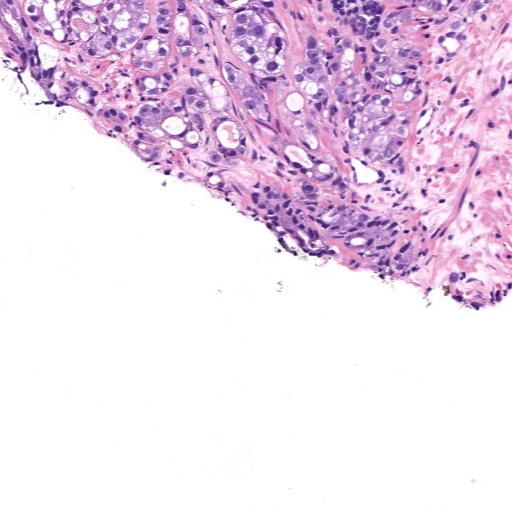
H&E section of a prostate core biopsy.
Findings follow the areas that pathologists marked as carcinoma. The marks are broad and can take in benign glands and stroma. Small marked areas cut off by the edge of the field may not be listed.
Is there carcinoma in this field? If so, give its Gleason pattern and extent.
Yes: adenocarcinoma, Gleason pattern 4.
Pattern 4 in about 55% of the tissue.